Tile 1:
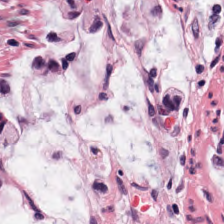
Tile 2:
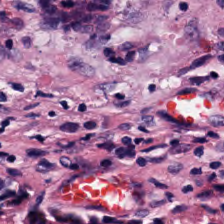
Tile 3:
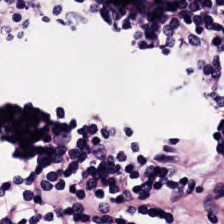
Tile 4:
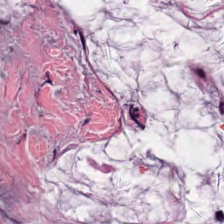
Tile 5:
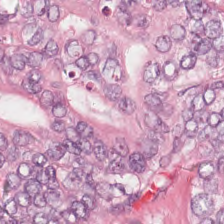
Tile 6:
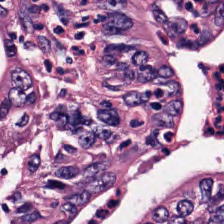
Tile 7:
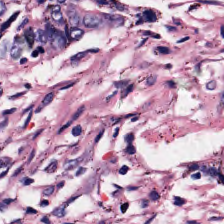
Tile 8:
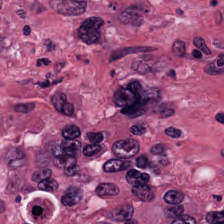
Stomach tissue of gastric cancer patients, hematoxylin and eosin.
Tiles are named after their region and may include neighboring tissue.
Tile 1: stroma.
Tile 2: stroma.
Tile 3: lymphocyte aggregate.
Tile 4: mucin.
Tile 5: tumor epithelium.
Tile 6: tumor epithelium.
Tile 7: stroma.
Tile 8: tumor epithelium.